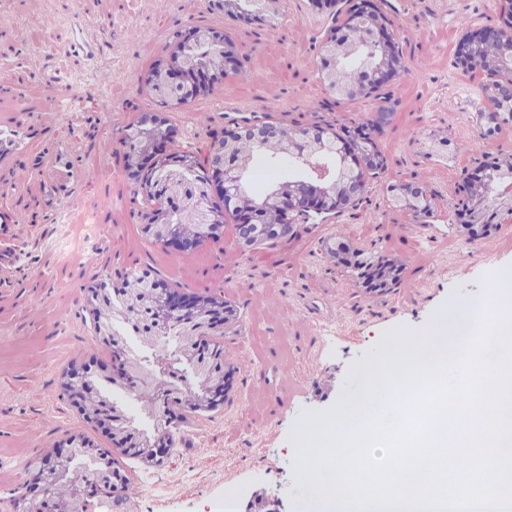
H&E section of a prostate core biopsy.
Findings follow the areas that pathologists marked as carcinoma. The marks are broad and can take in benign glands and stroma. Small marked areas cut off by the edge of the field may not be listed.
Prostatic adenocarcinoma, Gleason pattern 3 in about 55% of the tissue.